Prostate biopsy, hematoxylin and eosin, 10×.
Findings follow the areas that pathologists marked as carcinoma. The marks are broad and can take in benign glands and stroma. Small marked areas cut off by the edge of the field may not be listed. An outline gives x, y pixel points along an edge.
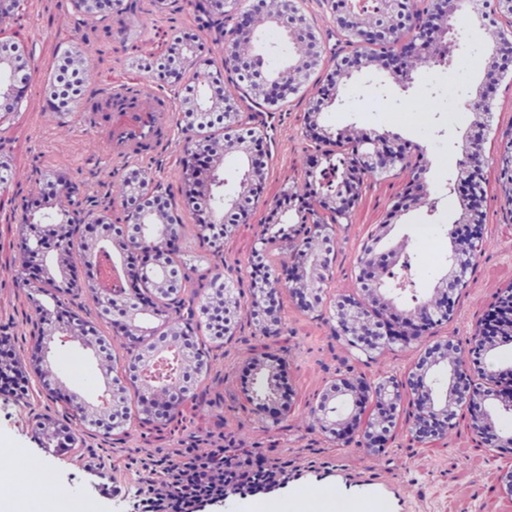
Adenocarcinoma of the prostate, Gleason pattern 3 in about 70% of the tissue.
Pattern 3:
0,234 0,266 31,275 21,287 40,321 41,390 65,419 30,406 25,366 0,336 0,406 24,416 38,450 66,450 69,423 110,439 139,420 177,421 237,337 242,402 270,430 285,425 293,372 258,348 281,327 285,297 334,322 351,355 314,404 334,451 368,400 355,450 384,455 404,388 418,444 470,413 511,455 498,427 511,363 490,364 511,348 511,0 329,0 342,38 325,45 316,0 254,2 178,97 195,143 178,191 126,169 127,223 92,220 81,262 68,174 50,167
0,204 10,194 11,163 4,147 21,123 31,96 41,107 49,108 51,122 58,126 75,115 97,92 117,85 139,83 140,87 169,89 183,78 200,55 201,39 197,32 175,34 156,53 133,52 121,60 103,82 90,83 87,77 89,32 110,14 133,7 135,11 135,7 129,5 128,0 59,0 59,5 69,14 72,30 41,70 34,88 29,84 33,54 26,32 35,11 35,0 0,0 0,67 6,68 6,83 0,85